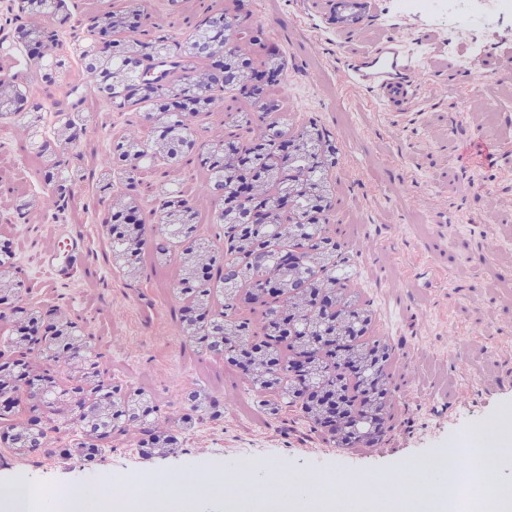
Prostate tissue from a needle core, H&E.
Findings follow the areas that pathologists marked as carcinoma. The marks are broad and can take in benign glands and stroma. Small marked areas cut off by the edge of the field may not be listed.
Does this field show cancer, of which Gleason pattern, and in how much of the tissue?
Yes: prostatic adenocarcinoma, Gleason pattern 4.
Pattern 4 in about 70% of the tissue.
Cribriform pattern: absent.